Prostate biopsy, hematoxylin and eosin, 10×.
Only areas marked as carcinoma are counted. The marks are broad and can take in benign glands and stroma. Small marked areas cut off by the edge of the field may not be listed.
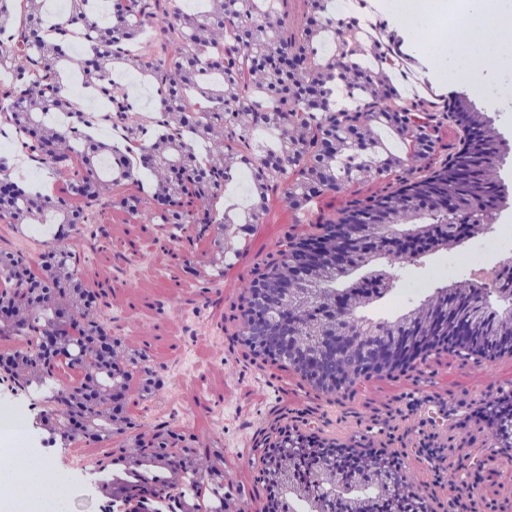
Diagnosis: adenocarcinoma of the prostate
Gleason pattern 4: about 55% of the tissue